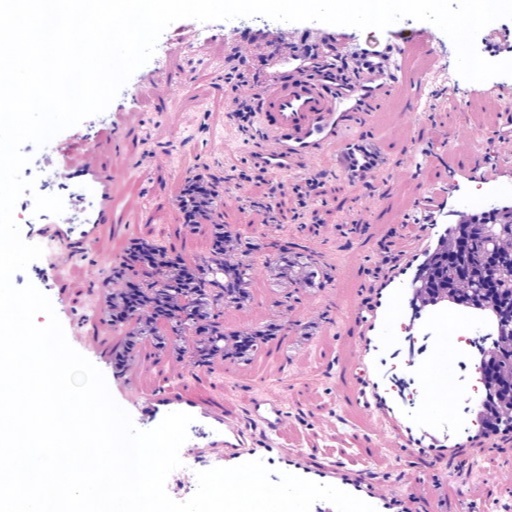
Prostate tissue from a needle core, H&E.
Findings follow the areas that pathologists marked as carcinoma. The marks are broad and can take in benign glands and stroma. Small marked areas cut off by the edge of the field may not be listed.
Adenocarcinoma, Gleason pattern 4 in about 5% of the tissue.